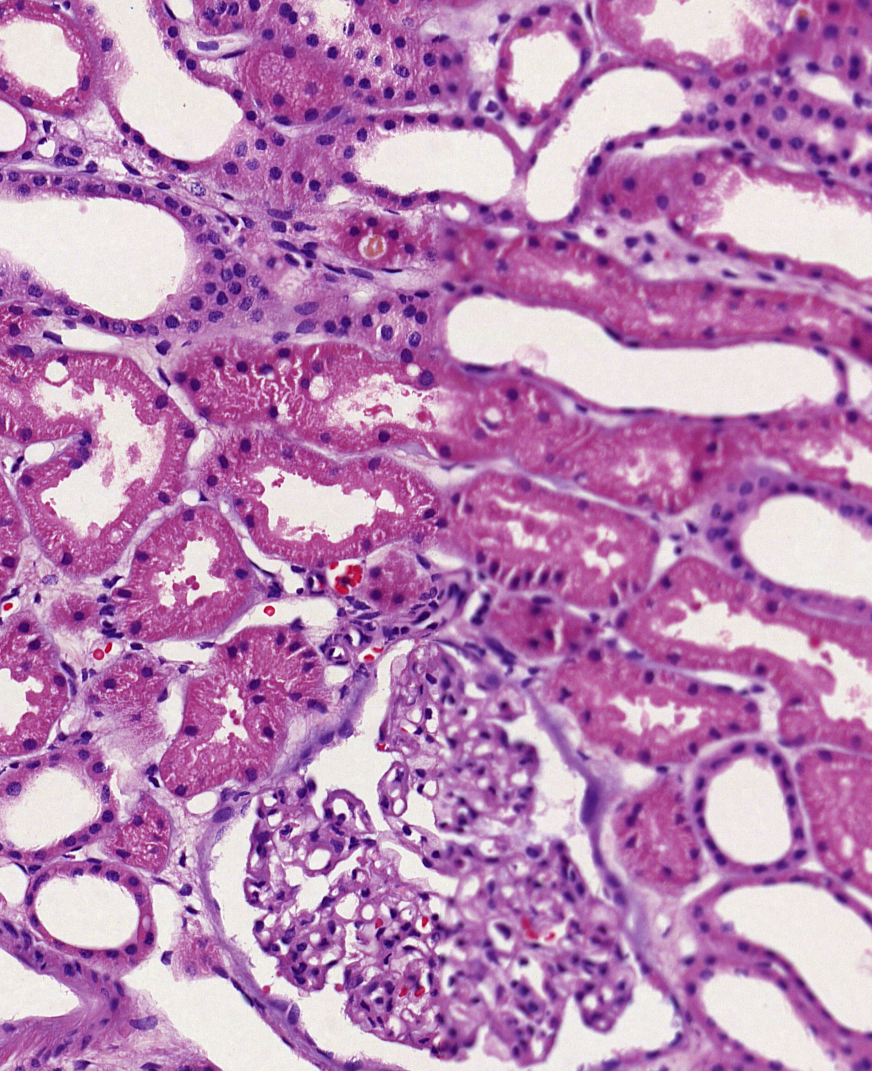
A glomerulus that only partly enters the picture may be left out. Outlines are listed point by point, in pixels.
Section of human kidney.
Non-sclerosed glomerulus: 492,615 391,633 174,855 197,953 327,1070 653,1070 694,977 635,893 620,776 (cut by the edge)
One non-sclerosed glomerulus.